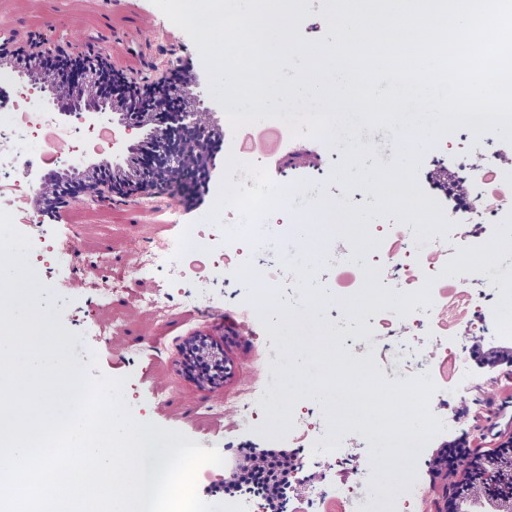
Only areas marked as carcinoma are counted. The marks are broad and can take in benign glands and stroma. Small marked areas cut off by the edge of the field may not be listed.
Prostate needle biopsy, H&E, 10×.
Benign prostatic tissue; no carcinoma.